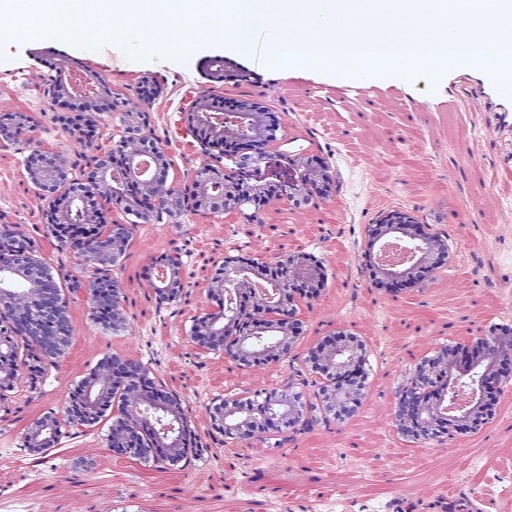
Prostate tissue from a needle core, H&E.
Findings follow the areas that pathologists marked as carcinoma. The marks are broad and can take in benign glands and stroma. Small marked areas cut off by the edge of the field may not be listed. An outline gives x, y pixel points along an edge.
Adenocarcinoma of the prostate, Gleason pattern 3 in about 85% of the tissue.
Pattern 3:
0,95 0,468 130,467 87,511 470,511 449,482 511,379 511,293 413,180 207,53 64,50